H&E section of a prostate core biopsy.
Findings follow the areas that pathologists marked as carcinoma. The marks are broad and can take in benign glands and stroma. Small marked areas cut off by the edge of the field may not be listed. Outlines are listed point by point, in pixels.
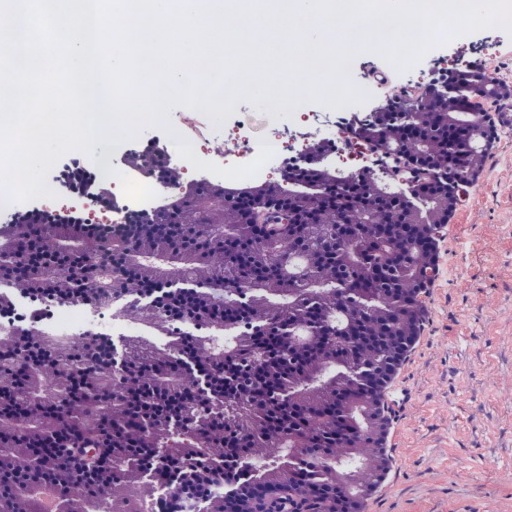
Prostatic adenocarcinoma, Gleason pattern 4 in about 75% of the tissue.
Cribriform glands are present.
Pattern 4:
(508, 80) (437, 75) (264, 189) (1, 227) (0, 284) (171, 344) (0, 321) (0, 511) (358, 511) (385, 477) (440, 249) (511, 134)